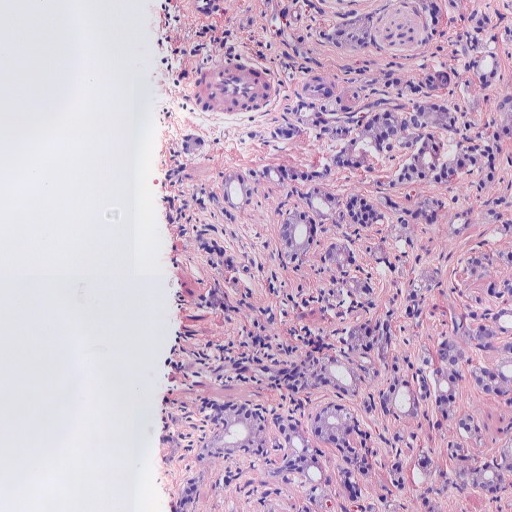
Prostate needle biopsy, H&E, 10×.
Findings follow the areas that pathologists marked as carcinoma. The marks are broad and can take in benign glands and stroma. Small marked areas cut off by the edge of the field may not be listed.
Diagnosis: adenocarcinoma of the prostate
Gleason pattern 5: about 90% of the tissue